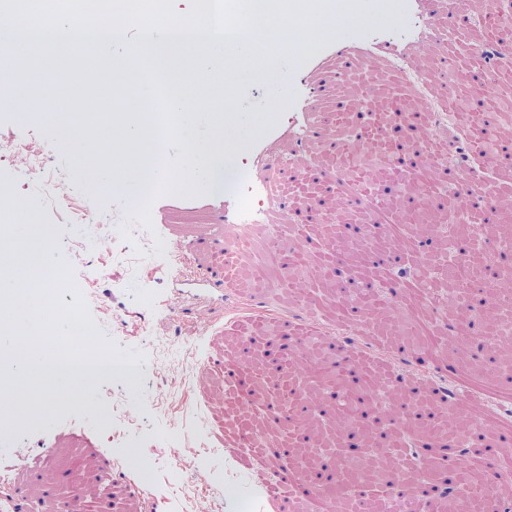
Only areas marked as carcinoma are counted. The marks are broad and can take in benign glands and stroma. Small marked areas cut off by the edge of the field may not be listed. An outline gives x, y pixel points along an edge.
H&E section of a prostate core biopsy.
No carcinoma. Benign prostate.